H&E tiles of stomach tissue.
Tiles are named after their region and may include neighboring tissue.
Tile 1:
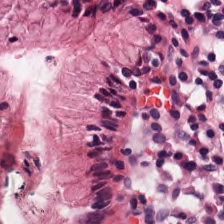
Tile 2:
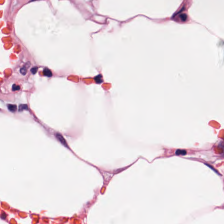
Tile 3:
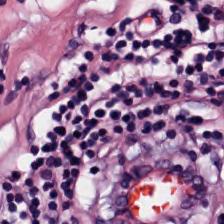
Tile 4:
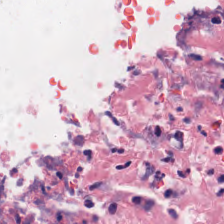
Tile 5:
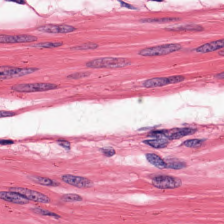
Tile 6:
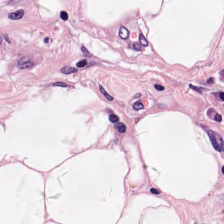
Tile 1: normal gastric mucosa.
Tile 2: adipose tissue.
Tile 3: lymphocyte aggregate.
Tile 4: debris.
Tile 5: smooth muscle.
Tile 6: adipose tissue.